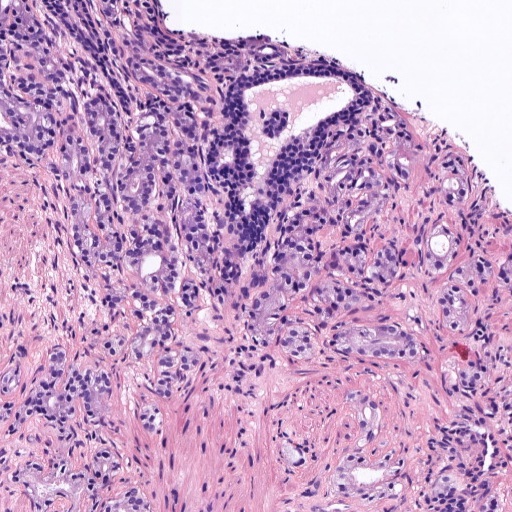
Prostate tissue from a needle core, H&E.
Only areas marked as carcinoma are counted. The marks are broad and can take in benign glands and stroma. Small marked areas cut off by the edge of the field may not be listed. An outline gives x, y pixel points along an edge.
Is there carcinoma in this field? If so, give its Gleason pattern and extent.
Yes: prostatic adenocarcinoma, Gleason patterns 4 and 3.
Pattern 4 in about 40% and pattern 3 in under 5% of the tissue.
Pattern 4:
0,0 0,511 147,511 134,450 186,374 164,178 79,53
391,107 375,110 364,133 347,138 347,154 338,154 325,163 323,171 329,186 321,197 289,214 274,273 267,286 246,304 246,338 255,352 272,349 282,316 301,296 315,318 334,321 377,302 400,277 402,260 397,247 389,243 371,247 356,237 365,220 401,190 410,176 411,160 401,148 410,147 413,137 405,119
Pattern 3:
407,463 402,459 397,460 396,463 394,462 395,458 393,457 396,456 394,450 386,450 376,460 365,459 351,453 339,457 332,464 328,484 331,490 347,497 347,499 362,497 365,502 371,503 373,506 373,503 386,500 395,492 394,482 405,472
434,222 425,232 421,252 421,266 429,275 441,275 452,265 456,254 459,252 460,239 453,233 449,226 442,222